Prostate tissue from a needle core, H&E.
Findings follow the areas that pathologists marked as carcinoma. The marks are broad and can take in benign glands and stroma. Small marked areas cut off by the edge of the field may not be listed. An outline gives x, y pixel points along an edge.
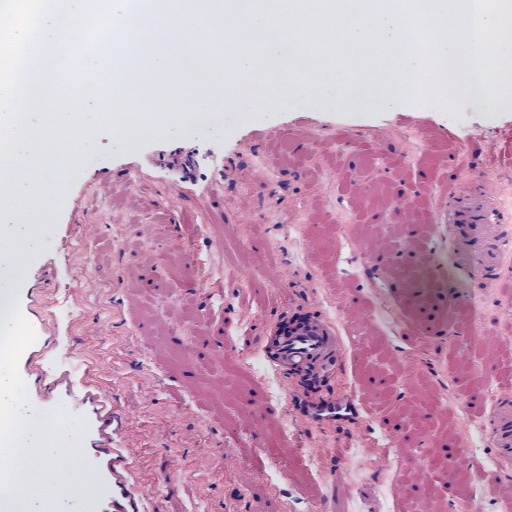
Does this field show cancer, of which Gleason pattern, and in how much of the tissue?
Benign prostatic tissue; no carcinoma.